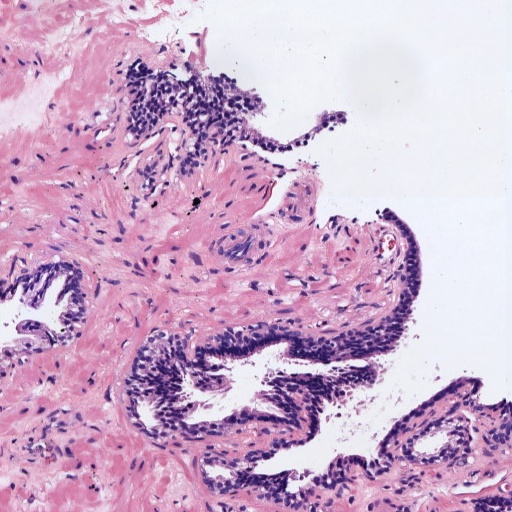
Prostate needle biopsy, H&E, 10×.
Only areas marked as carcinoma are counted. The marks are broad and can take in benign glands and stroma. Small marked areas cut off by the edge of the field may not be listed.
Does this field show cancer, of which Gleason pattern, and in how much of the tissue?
No carcinoma. Benign prostate.